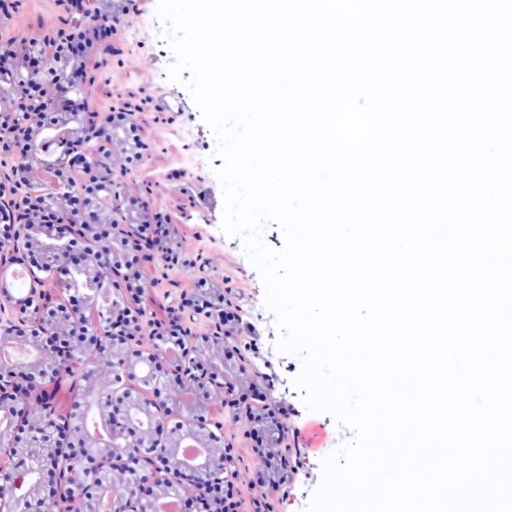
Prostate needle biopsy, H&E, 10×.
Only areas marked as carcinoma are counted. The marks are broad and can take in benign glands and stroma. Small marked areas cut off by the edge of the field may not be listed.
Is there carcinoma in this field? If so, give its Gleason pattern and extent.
Yes: adenocarcinoma of the prostate, Gleason pattern 4.
Pattern 4 in about 85% of the tissue.
No cribriform glands.